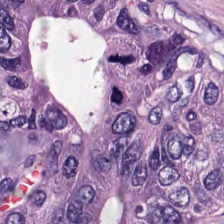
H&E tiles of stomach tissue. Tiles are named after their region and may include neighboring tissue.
Tissue type: tumor epithelium.